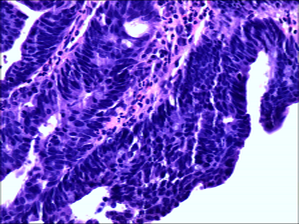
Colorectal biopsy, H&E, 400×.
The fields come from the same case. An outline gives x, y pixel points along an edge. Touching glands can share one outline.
Tumor in the picture above:
(0, 223) (72, 223) (61, 208) (101, 185) (111, 187) (104, 198) (110, 206) (126, 206) (107, 212) (114, 223) (126, 223) (134, 206) (142, 223) (168, 213) (197, 183) (222, 183) (250, 129) (248, 65) (262, 48) (278, 54) (261, 99) (260, 121) (271, 131) (298, 102) (298, 45) (270, 18) (246, 22) (246, 39) (233, 35) (226, 46) (203, 36) (172, 85) (173, 105) (87, 145) (122, 105) (127, 70) (159, 20) (150, 0) (106, 0) (77, 60) (55, 79) (19, 87) (52, 53) (83, 0) (0, 0)
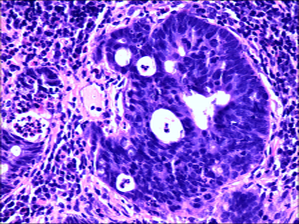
Tumor in the picture above:
(41, 142) (29, 142) (13, 134) (9, 134) (4, 130) (1, 131) (0, 179) (5, 181) (14, 177) (14, 172) (20, 166) (29, 163) (32, 157) (41, 151)
(184, 11) (151, 34) (142, 18) (105, 43) (108, 62) (131, 72) (130, 124) (139, 135) (122, 148) (92, 124) (92, 149) (101, 143) (96, 167) (103, 181) (135, 200) (171, 204) (247, 171) (264, 145) (258, 135) (267, 132) (267, 94) (240, 45)
(234, 192) (229, 200) (229, 209) (222, 214) (223, 221) (229, 221) (231, 223) (255, 223) (262, 214) (260, 206) (264, 194) (255, 196) (249, 192) (244, 194)
This is colorectal adenocarcinoma.